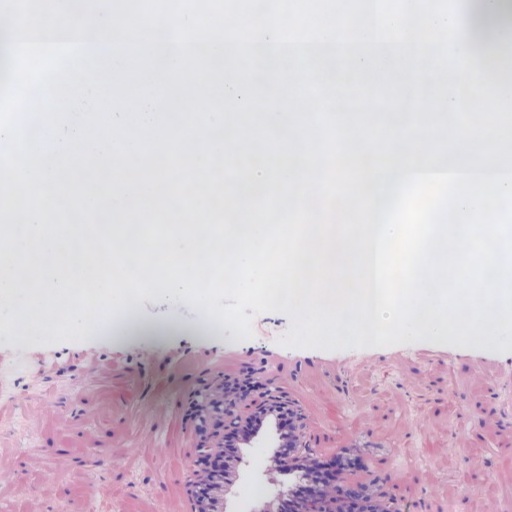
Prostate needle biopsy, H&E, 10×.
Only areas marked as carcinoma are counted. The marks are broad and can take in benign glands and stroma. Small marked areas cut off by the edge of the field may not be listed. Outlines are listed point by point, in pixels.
Benign prostatic tissue; no carcinoma.